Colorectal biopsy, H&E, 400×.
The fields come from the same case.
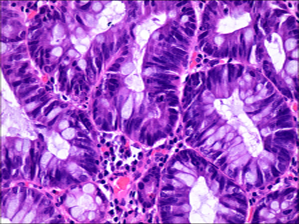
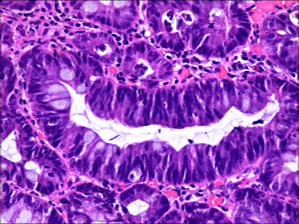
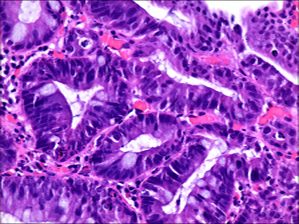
Impression: high-grade dysplasia (intraepithelial neoplasia).